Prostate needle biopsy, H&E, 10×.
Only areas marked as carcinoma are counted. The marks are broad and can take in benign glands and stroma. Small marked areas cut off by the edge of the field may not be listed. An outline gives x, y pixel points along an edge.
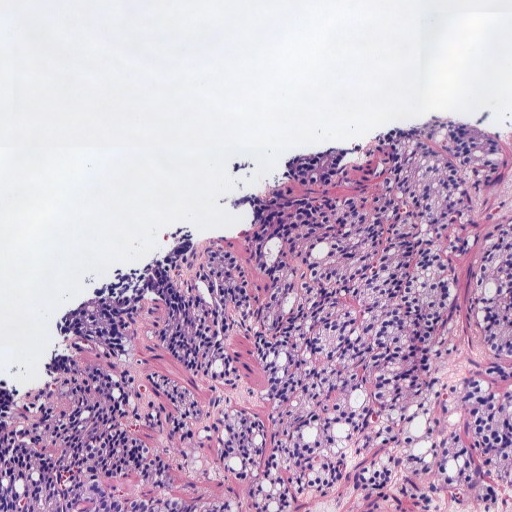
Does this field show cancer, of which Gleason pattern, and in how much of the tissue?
Yes: adenocarcinoma of the prostate, Gleason pattern 4.
Pattern 4 in about 90% of the tissue.
Pattern 4:
(511, 145) (337, 168) (282, 238) (13, 403) (0, 511) (511, 511)